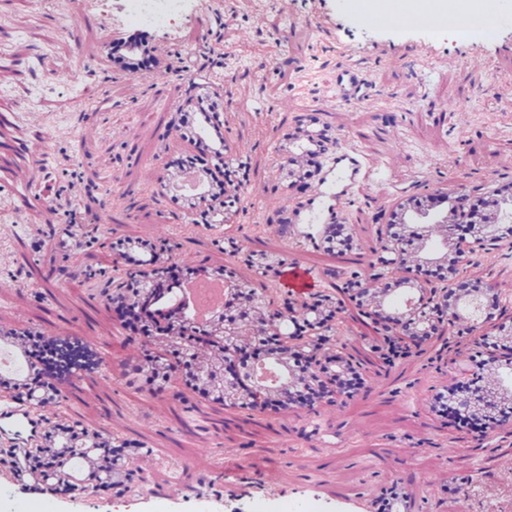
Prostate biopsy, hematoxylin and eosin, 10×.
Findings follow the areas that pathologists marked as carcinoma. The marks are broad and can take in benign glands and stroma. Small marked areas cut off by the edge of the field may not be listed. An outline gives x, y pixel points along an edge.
Diagnosis: adenocarcinoma of the prostate
Gleason pattern 4: about 80% of the tissue
Pattern 4:
0,0 0,452 146,490 511,460 511,136 421,157 367,104 261,104 216,0 127,26 128,0